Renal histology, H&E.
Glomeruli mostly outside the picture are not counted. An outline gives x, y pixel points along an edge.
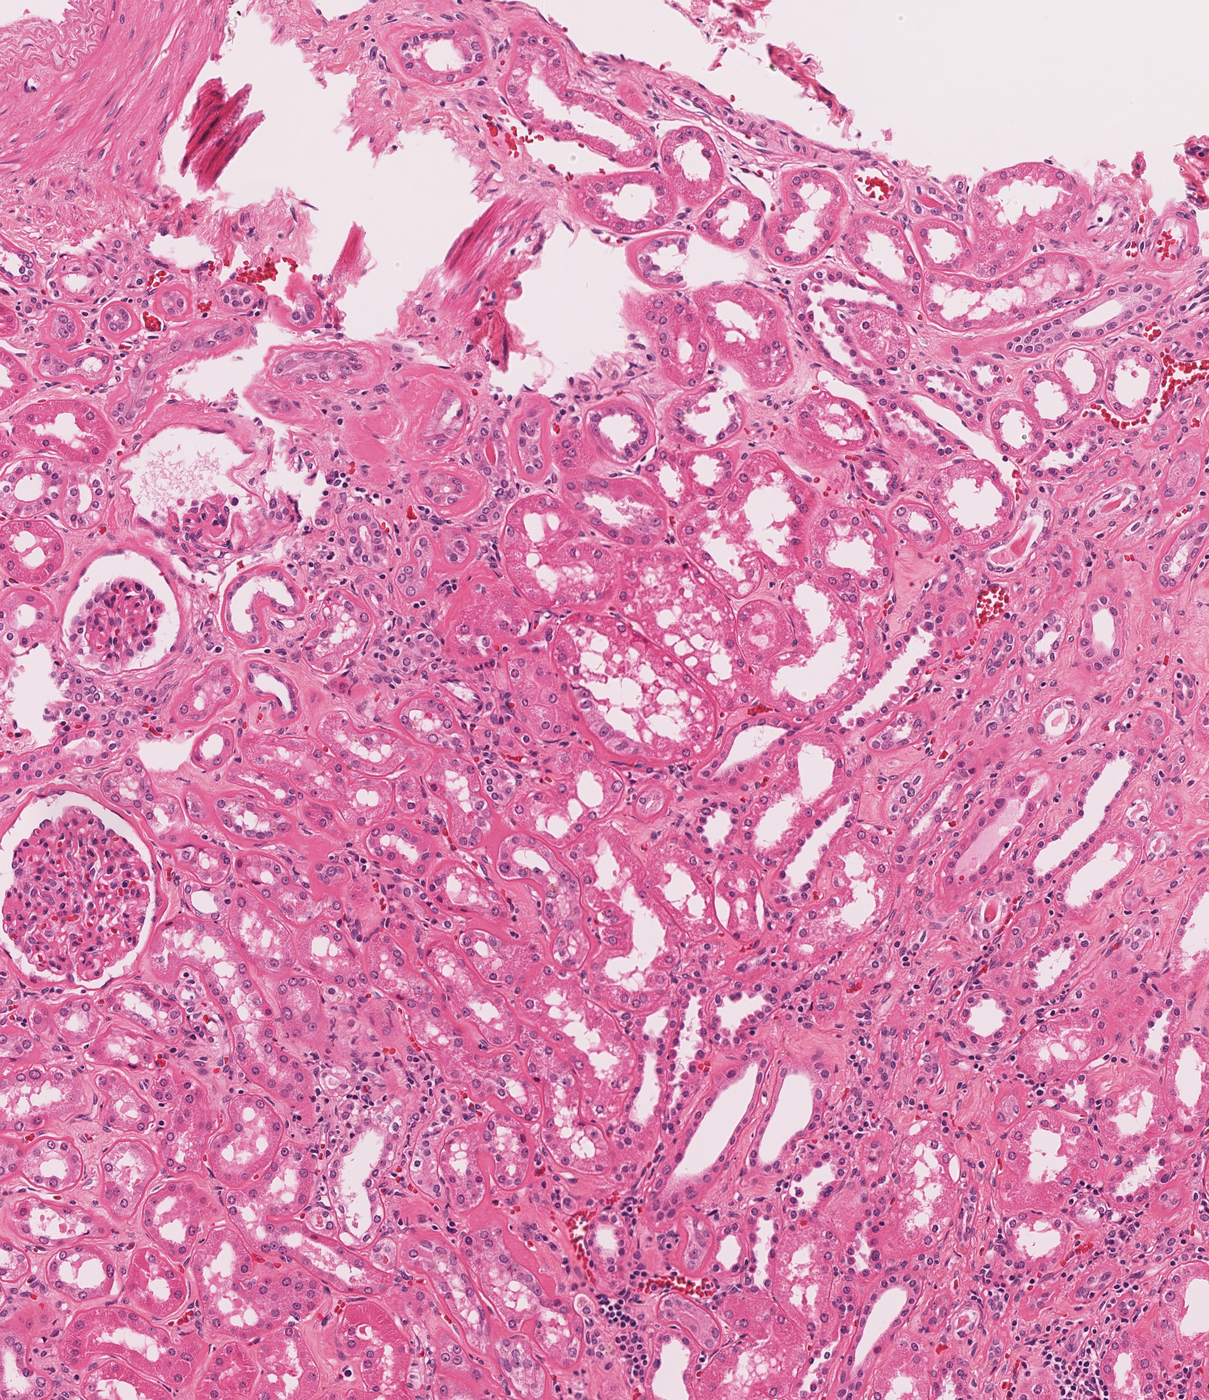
2 glomeruli, none sclerosed.
Normal:
- 51,777 0,813 0,965 35,999 105,997 158,953 170,881 148,815 (cut by the edge)
- 112,544 75,571 53,606 58,652 94,680 137,683 178,662 194,621 184,578 153,546